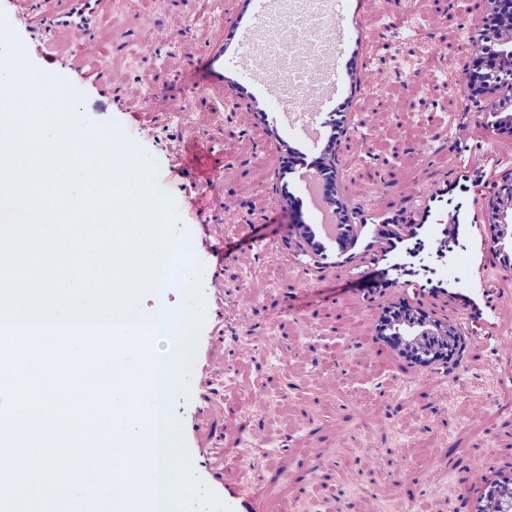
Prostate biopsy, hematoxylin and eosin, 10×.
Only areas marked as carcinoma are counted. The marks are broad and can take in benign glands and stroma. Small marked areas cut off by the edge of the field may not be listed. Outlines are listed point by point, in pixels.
No carcinoma. Benign prostate.